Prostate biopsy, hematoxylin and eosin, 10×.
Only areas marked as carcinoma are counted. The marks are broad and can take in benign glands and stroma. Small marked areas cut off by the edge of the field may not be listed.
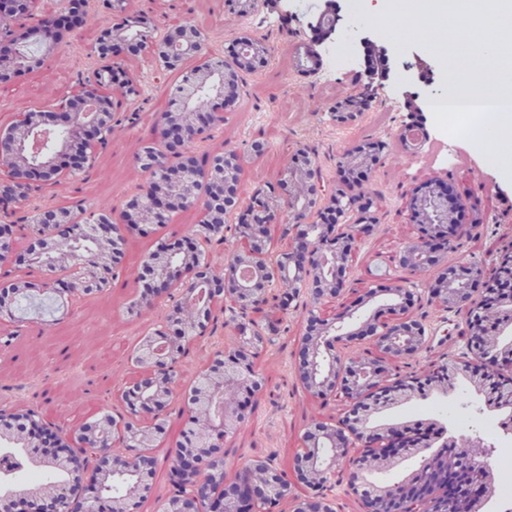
Adenocarcinoma, Gleason pattern 3 in about 65% of the tissue.